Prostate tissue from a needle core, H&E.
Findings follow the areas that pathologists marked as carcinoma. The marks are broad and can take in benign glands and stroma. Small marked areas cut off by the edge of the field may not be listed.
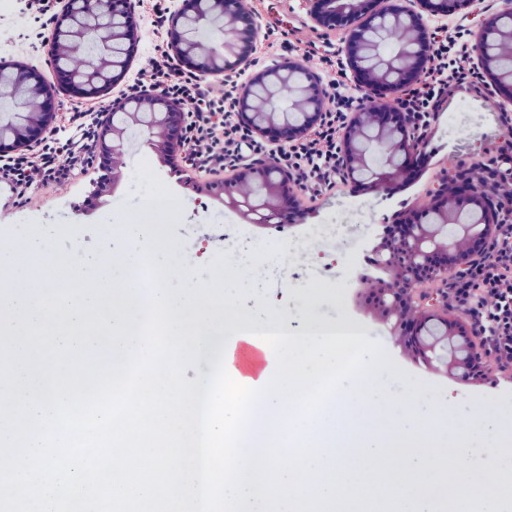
No carcinoma. Benign prostate.